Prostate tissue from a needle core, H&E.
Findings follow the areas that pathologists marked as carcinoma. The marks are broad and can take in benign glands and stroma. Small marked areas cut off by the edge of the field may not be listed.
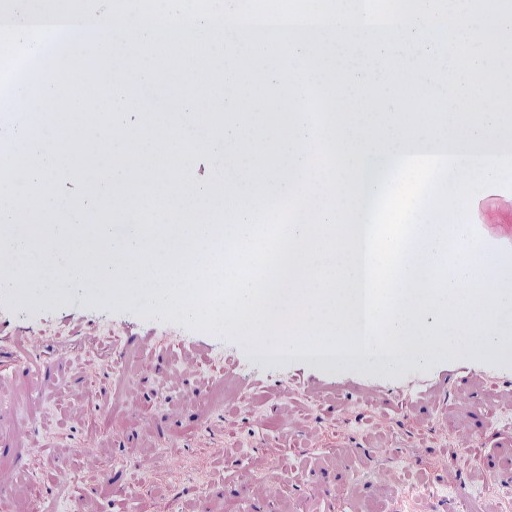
No carcinoma. Benign prostate.